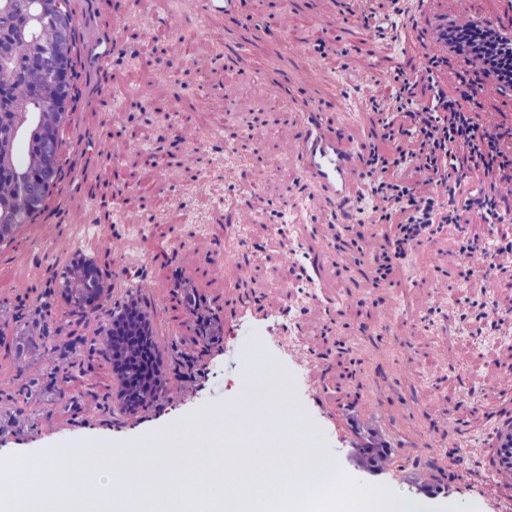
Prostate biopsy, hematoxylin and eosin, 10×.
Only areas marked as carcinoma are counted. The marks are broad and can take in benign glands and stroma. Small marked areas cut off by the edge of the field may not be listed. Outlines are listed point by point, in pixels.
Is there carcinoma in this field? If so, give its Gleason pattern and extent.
Yes: adenocarcinoma of the prostate, Gleason pattern 4.
Pattern 4 in about 5% of the tissue.
Cribriform pattern: absent.
Pattern 4:
(56, 0) (0, 0) (0, 247) (35, 214) (64, 141) (71, 47)